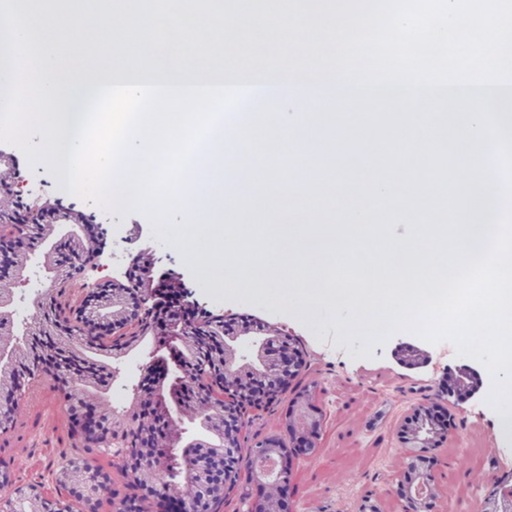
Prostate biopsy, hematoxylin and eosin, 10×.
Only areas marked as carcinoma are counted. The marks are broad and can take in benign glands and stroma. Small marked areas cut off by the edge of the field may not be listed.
Adenocarcinoma of the prostate, Gleason pattern 3 in about 10% of the tissue.